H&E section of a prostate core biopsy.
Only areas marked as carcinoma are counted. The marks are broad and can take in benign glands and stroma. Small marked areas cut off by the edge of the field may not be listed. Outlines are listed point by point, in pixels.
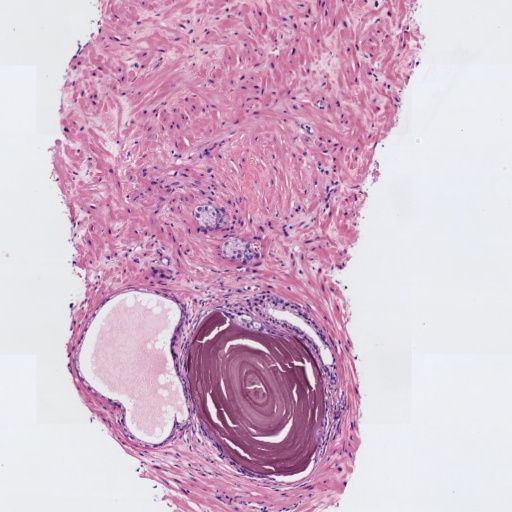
Benign prostatic tissue; no carcinoma.